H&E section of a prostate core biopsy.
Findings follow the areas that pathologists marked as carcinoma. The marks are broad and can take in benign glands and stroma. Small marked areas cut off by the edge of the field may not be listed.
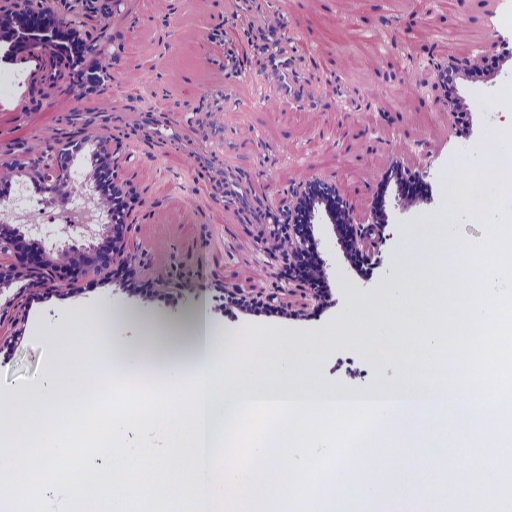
Benign prostatic tissue; no carcinoma.